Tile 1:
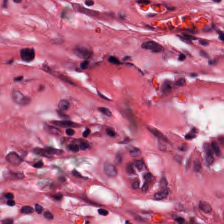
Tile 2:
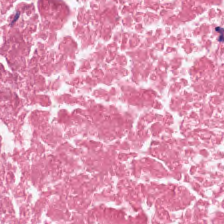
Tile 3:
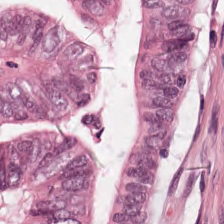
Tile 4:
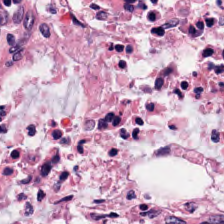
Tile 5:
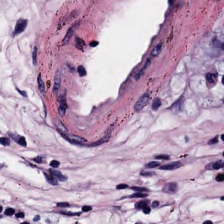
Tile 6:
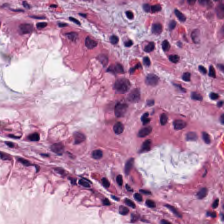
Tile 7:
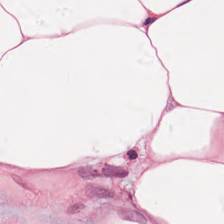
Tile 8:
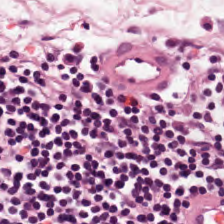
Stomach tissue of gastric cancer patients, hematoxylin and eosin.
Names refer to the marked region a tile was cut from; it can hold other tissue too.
Tile 1: stroma.
Tile 2: debris.
Tile 3: tumor epithelium.
Tile 4: debris.
Tile 5: stroma.
Tile 6: normal gastric mucosa.
Tile 7: adipose tissue.
Tile 8: lymphocyte aggregate.